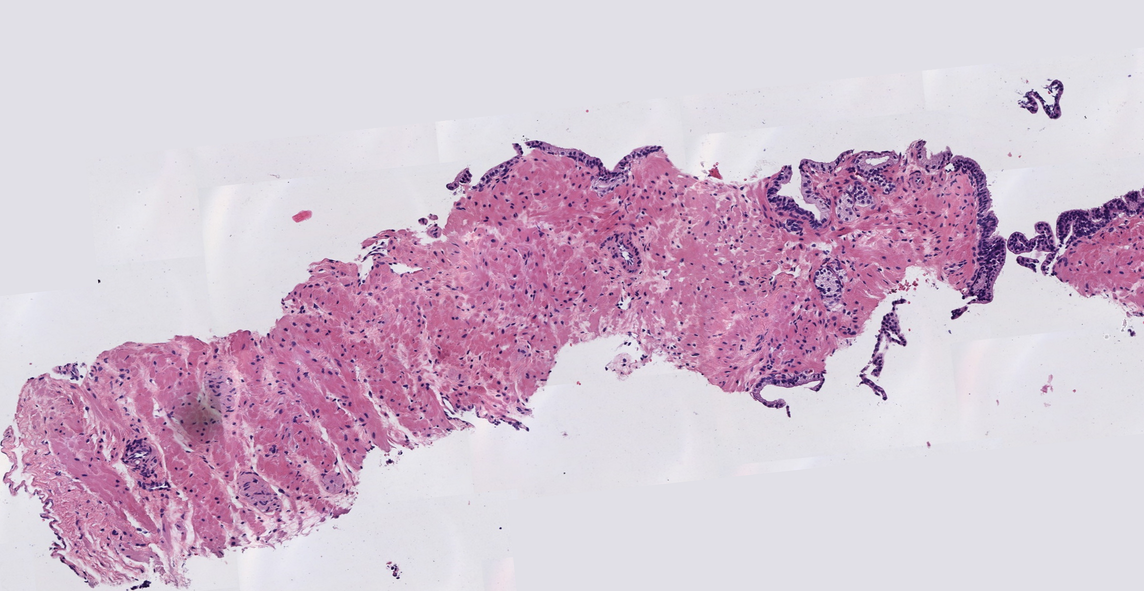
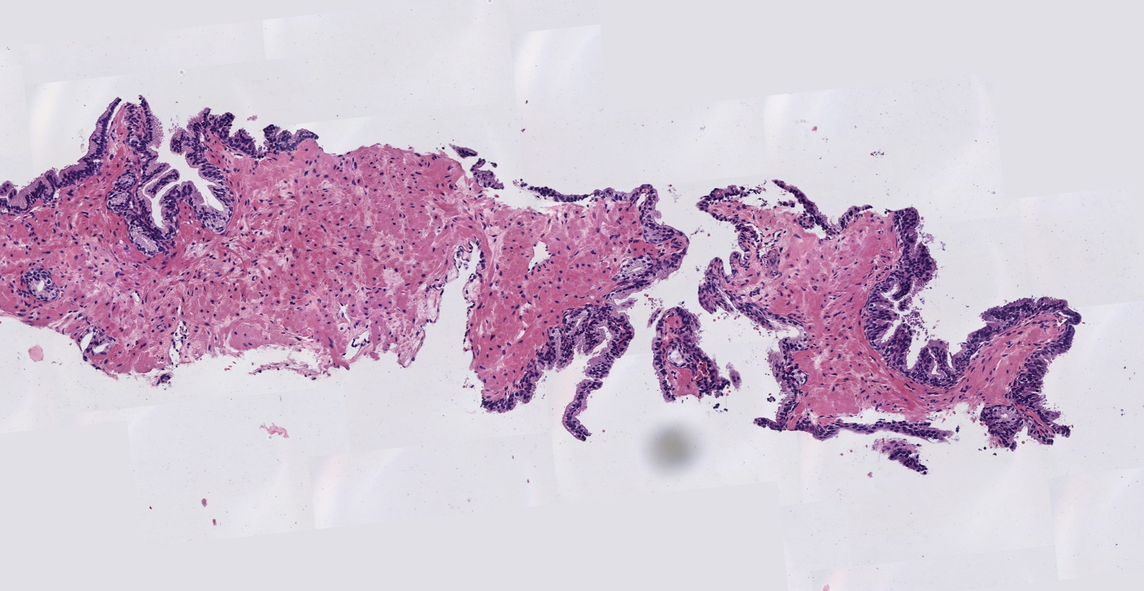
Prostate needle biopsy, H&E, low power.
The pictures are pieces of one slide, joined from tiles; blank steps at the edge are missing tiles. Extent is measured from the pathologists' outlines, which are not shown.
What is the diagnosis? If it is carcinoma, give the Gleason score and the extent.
Benign prostatic tissue; no carcinoma.